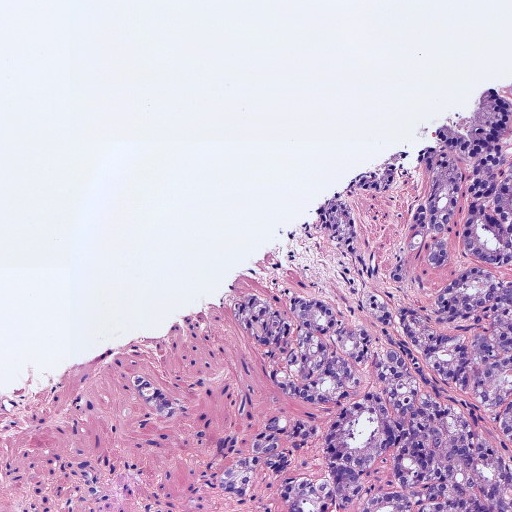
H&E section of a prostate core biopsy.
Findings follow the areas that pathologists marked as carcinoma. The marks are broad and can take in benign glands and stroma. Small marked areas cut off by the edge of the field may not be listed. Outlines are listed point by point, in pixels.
Adenocarcinoma of the prostate, Gleason pattern 3 in about 65% of the tissue.
Pattern 3:
511,95 397,189 293,243 221,346 233,418 285,511 511,511